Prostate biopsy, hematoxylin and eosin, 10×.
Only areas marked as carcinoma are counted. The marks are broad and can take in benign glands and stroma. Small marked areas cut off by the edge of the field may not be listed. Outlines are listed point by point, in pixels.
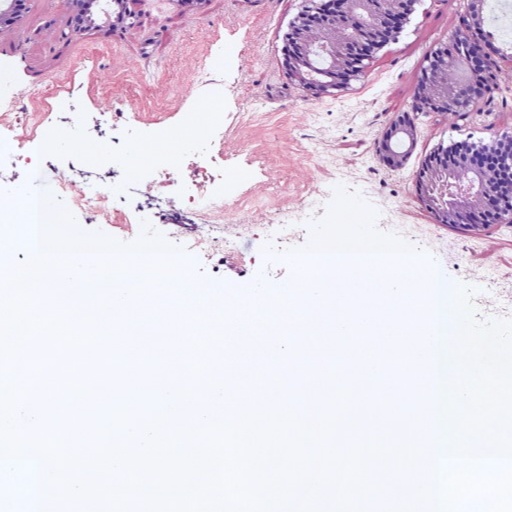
Adenocarcinoma, Gleason pattern 4 in about 10% of the tissue.
No cribriform glands.
Pattern 4:
(279, 52) (299, 86) (336, 85) (381, 69) (412, 49) (458, 0) (299, 0) (278, 36)